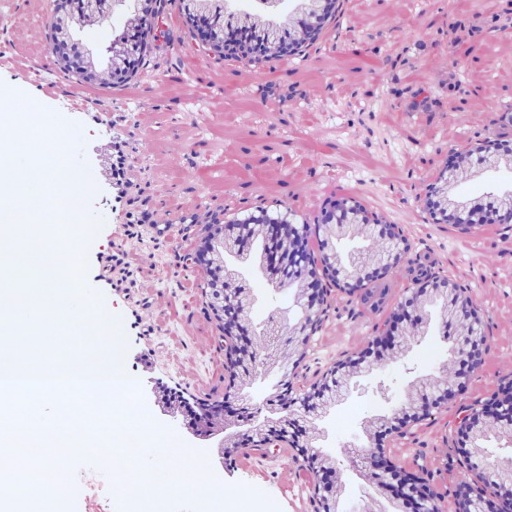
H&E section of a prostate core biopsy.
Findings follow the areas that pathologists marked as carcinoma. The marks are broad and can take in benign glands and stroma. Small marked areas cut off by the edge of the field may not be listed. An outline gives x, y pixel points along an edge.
No carcinoma. Benign prostate.